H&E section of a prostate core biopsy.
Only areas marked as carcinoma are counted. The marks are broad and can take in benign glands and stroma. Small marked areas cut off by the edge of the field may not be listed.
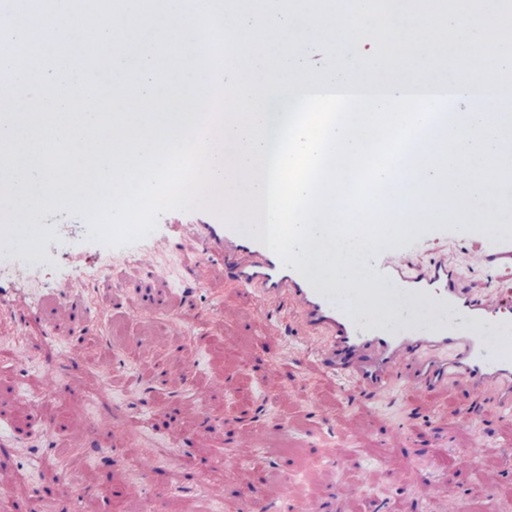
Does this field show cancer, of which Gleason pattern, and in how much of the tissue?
No carcinoma. Benign prostate.